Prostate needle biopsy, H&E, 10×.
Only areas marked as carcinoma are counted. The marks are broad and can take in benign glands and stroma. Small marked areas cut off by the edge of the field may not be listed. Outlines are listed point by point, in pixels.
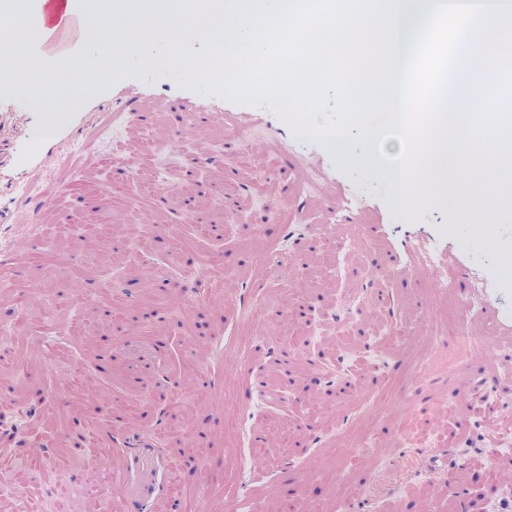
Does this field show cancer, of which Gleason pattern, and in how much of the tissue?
Benign prostatic tissue; no carcinoma.